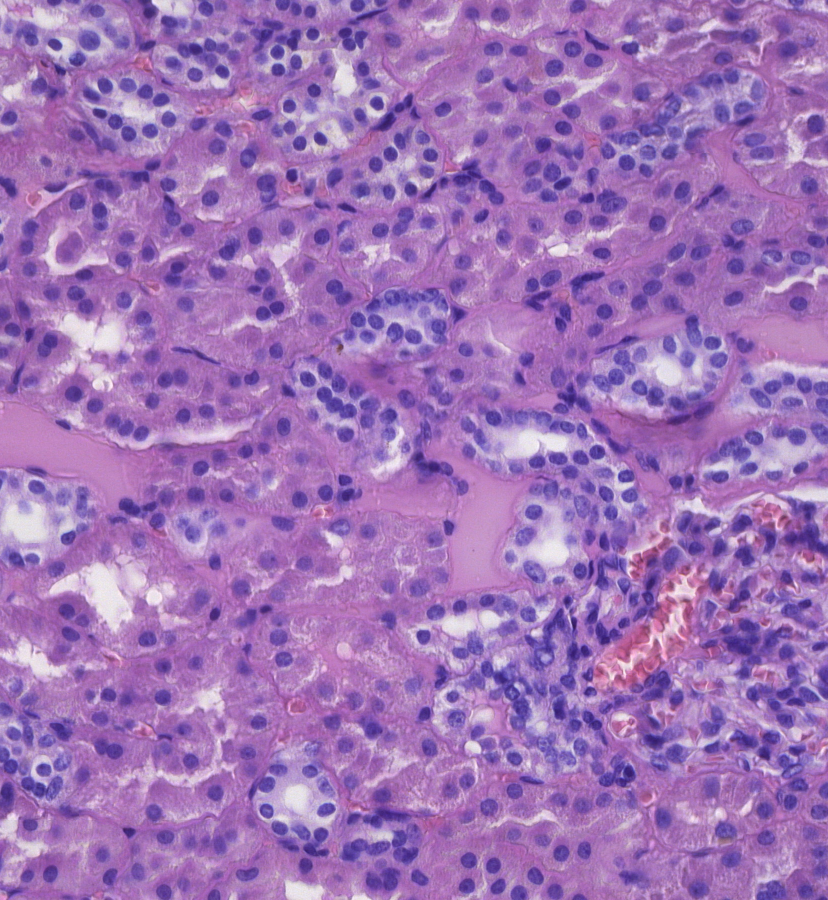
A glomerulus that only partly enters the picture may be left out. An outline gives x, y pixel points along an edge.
Kidney tissue, H&E stain.
One non-sclerosed glomerulus.
Non-sclerosed:
- 827,482 748,491 684,516 636,559 576,656 565,722 618,764 668,773 826,767 (cut by the edge)